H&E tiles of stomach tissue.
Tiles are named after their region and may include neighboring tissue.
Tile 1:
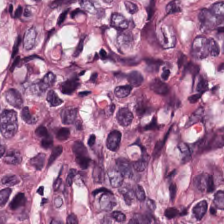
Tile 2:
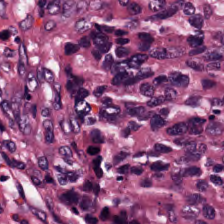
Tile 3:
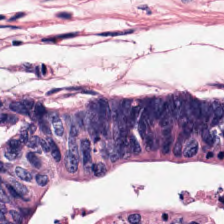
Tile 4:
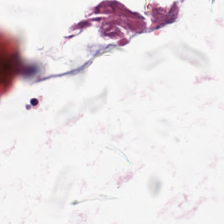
Tile 1: tumor epithelium.
Tile 2: tumor epithelium.
Tile 3: tumor epithelium.
Tile 4: mucin.